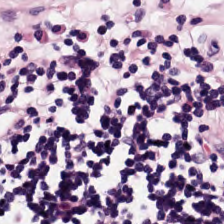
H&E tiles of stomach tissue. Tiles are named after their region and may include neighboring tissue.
Tissue class: lymphocyte aggregate.
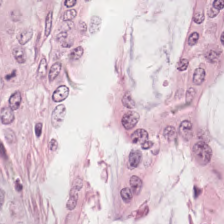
Tissue class: tumor epithelium.